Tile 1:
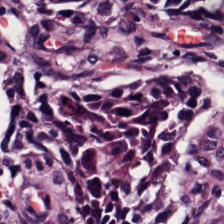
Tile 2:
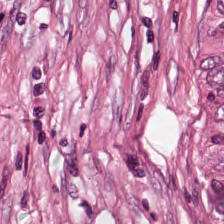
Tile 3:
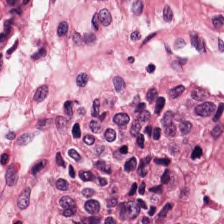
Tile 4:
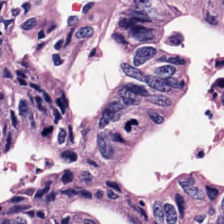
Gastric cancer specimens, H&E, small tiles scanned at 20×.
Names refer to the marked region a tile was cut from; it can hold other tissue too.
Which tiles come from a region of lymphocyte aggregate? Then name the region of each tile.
None of them.
Tile 1: tumor epithelium.
Tile 2: stroma.
Tile 3: tumor epithelium.
Tile 4: tumor epithelium.